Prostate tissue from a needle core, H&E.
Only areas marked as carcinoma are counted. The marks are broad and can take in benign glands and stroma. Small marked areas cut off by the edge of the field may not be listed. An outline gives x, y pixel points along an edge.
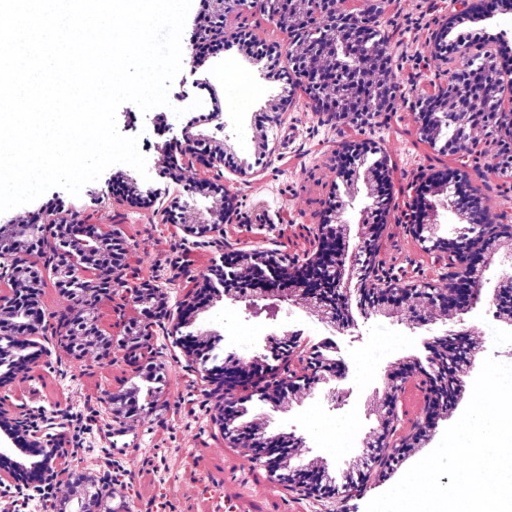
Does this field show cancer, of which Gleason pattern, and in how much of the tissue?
Yes: adenocarcinoma, Gleason pattern 4.
Pattern 4 in about 15% of the tissue.
No cribriform glands.
Pattern 4:
(202, 1) (195, 46) (211, 35) (273, 37) (310, 103) (342, 133) (370, 136) (412, 113) (425, 157) (467, 152) (511, 199) (511, 93) (498, 48) (481, 42) (441, 61) (432, 44) (441, 18) (475, 0)